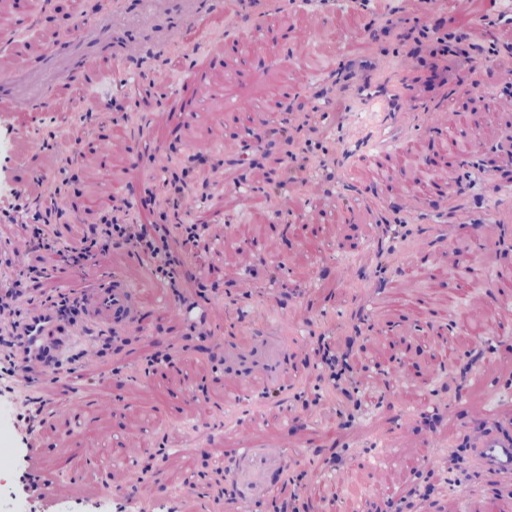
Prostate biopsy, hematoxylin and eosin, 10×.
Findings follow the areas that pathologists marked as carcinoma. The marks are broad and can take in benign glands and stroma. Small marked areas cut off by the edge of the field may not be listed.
No carcinoma. Benign prostate.